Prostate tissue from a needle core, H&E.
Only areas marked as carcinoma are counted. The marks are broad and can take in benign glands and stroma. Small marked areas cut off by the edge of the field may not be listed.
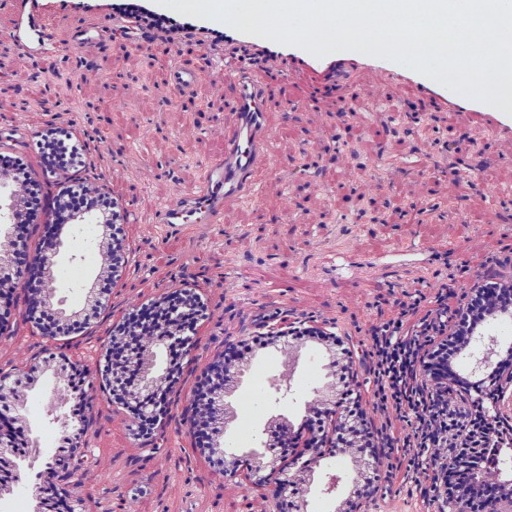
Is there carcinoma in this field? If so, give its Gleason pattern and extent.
Benign prostatic tissue; no carcinoma.